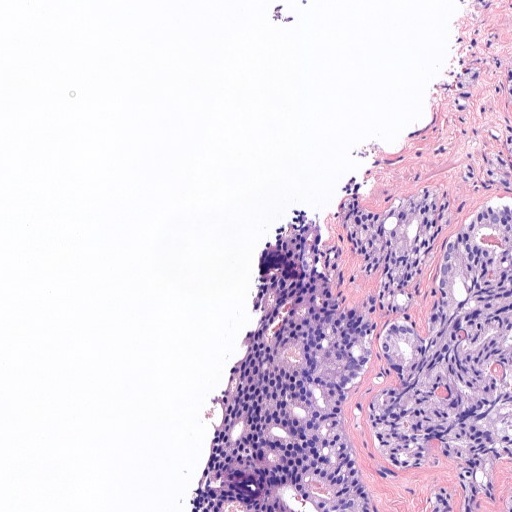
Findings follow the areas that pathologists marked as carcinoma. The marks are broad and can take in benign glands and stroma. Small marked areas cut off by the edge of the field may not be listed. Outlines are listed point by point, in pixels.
Prostate tissue from a needle core, H&E.
Diagnosis: adenocarcinoma of the prostate
Gleason pattern 4: about 60% of the tissue
There is a cribriform component.
Pattern 4:
(511, 196) (487, 198) (446, 239) (422, 343) (401, 322) (384, 324) (377, 339) (373, 313) (340, 305) (331, 280) (317, 271) (314, 221) (288, 229) (279, 251) (290, 269) (259, 295) (264, 316) (250, 359) (226, 384) (223, 426) (192, 511) (369, 511) (344, 412) (376, 338) (397, 385) (365, 407) (376, 461) (397, 475) (430, 471) (438, 440) (442, 460) (459, 468) (458, 511) (473, 511) (483, 495) (493, 507) (496, 466) (511, 465)